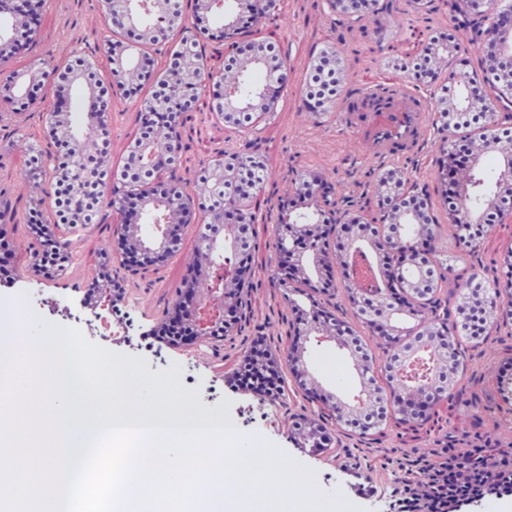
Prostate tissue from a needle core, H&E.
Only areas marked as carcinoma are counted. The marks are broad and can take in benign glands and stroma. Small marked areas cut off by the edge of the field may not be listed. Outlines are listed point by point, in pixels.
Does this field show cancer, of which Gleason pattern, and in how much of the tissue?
Yes: prostatic adenocarcinoma, Gleason pattern 3.
Pattern 3 in about 70% of the tissue.
Pattern 3:
0,0 0,16 8,17 0,32 0,164 14,147 27,162 26,222 38,272 70,268 69,244 86,238 104,208 117,224 117,259 131,275 162,270 188,240 184,279 156,325 163,351 185,354 236,334 251,347 230,382 278,414 291,447 307,455 325,446 325,423 366,439 395,420 407,430 433,421 439,399 493,337 504,358 498,402 511,417 511,2 434,97 437,127 451,143 435,190 408,187 401,172 382,169 374,199 383,223 368,213 348,220 337,262 327,241 332,204 316,167 296,176 270,229 248,234 252,207 266,194 262,141 287,96 314,126 373,85 425,89 456,55 451,30 431,34 412,53 387,53 359,82 346,83 345,32 391,7 315,0 328,30 290,88 282,32 291,0 89,0 93,19 119,43 102,59 84,43 59,60 24,58 62,0; excluding 260,263 262,265 267,263 270,270 283,272 287,275 277,287 282,298 291,306 296,321 294,349 296,351 297,390 305,395 311,408 321,419 320,421 312,418 305,409 289,409 286,406 284,394 287,391 288,384 270,346 256,337 255,329 245,338 240,330 245,318 250,313 255,298 252,283 254,269